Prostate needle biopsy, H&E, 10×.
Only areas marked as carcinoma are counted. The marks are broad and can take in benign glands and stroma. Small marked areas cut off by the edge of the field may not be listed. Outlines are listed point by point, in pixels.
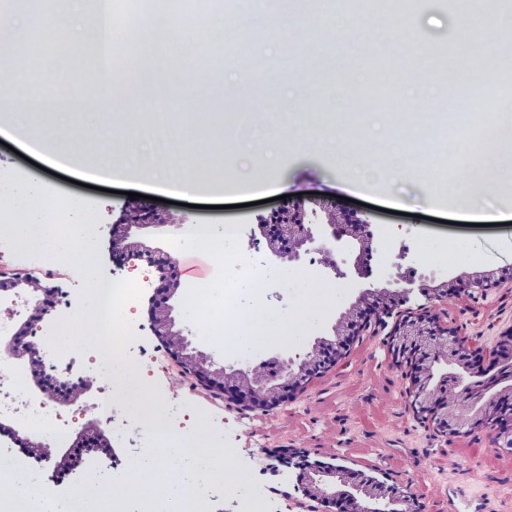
Benign prostatic tissue; no carcinoma.